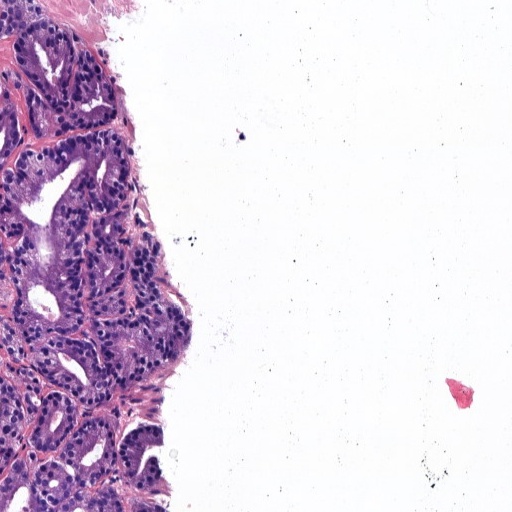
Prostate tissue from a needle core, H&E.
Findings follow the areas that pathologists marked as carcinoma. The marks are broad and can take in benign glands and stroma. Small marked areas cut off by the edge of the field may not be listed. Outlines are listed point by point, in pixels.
Prostatic adenocarcinoma, Gleason pattern 4 in about 55% and pattern 3 in about 15% of the tissue.
Cribriform pattern: absent.
Pattern 4:
0,0 0,41 9,42 18,67 0,70 8,311 27,346 78,335 88,320 98,362 130,393 188,353 192,326 160,295 148,246 126,240 135,168 114,129 119,95 91,50 44,19 43,6
Pattern 3:
69,336 40,344 30,360 35,376 47,389 31,436 32,448 44,456 34,483 40,498 56,509 79,490 110,476 119,464 114,439 117,424 93,415 98,406 112,399 113,380 98,365 89,341